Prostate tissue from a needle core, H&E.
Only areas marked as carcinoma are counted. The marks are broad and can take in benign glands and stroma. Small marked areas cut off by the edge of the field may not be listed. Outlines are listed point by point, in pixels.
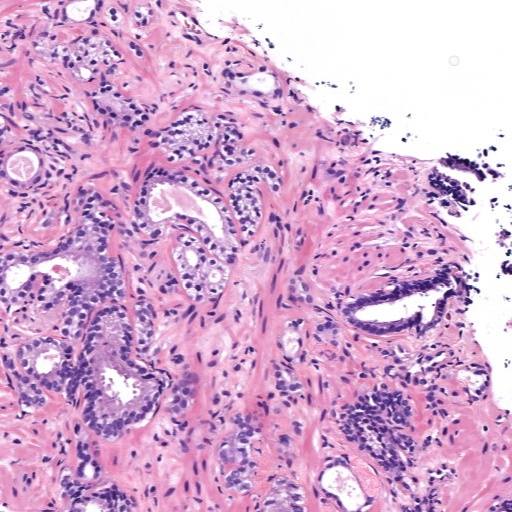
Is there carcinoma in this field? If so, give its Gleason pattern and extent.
Yes: adenocarcinoma of the prostate, Gleason pattern 3.
Pattern 3 in about 20% of the tissue.
Pattern 3:
88,194 82,217 36,250 0,253 0,331 35,383 55,390 111,440 151,421 173,376 136,356 126,278 109,252 117,221
0,111 0,177 10,185 31,190 37,187 31,187 42,175 44,178 37,185 46,181 49,171 42,152 31,143 16,143 8,147 5,145 11,135 7,117
77,438 75,472 71,472 68,464 62,465 58,472 68,495 69,511 137,511 132,497 119,481 100,479 101,466 93,457 90,443 85,438
154,165 138,183 133,223 141,236 163,247 185,293 194,301 208,301 231,280 240,251 237,224 222,195 182,169
374,502 354,466 333,455 304,474 272,477 276,481 262,511 372,511